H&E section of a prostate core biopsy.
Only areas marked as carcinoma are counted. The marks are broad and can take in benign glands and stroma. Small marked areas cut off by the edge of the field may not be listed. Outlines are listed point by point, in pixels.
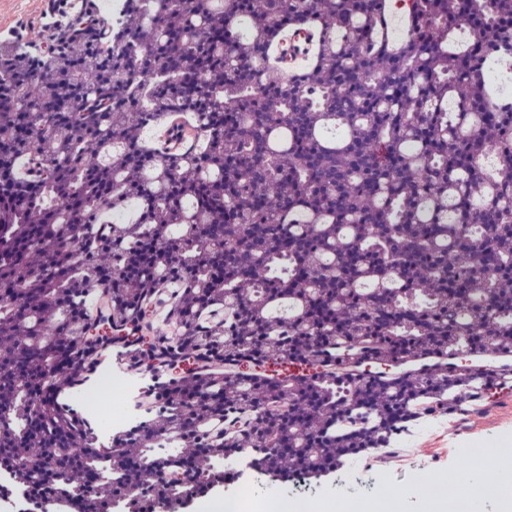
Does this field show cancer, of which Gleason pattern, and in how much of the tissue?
Yes: adenocarcinoma, Gleason pattern 4.
Pattern 4 in nearly all of the tissue.
Cribriform glands are present.
Pattern 4:
0,61 12,504 310,493 510,387 511,0 55,0